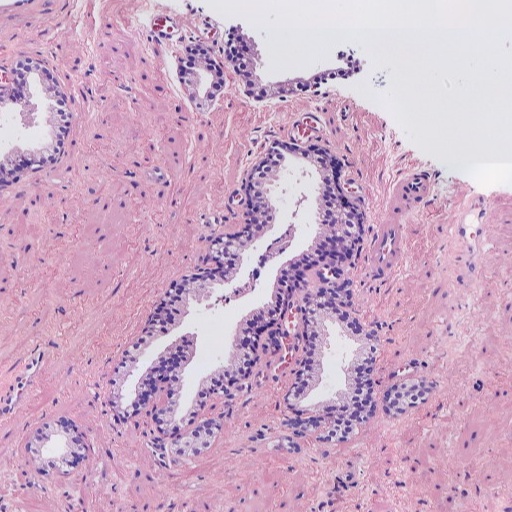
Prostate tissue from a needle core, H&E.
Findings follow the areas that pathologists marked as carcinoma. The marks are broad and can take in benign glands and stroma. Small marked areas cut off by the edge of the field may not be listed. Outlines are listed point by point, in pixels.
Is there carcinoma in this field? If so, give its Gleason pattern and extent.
Benign prostatic tissue; no carcinoma.